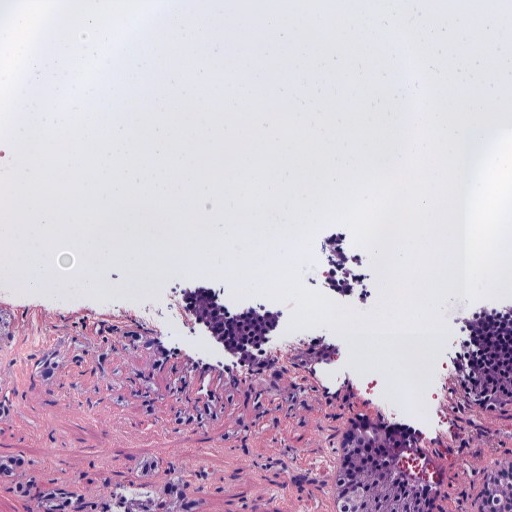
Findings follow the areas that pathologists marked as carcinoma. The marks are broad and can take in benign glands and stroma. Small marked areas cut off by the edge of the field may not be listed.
Prostate tissue from a needle core, H&E.
Adenocarcinoma, Gleason pattern 5 in about 35% of the tissue.